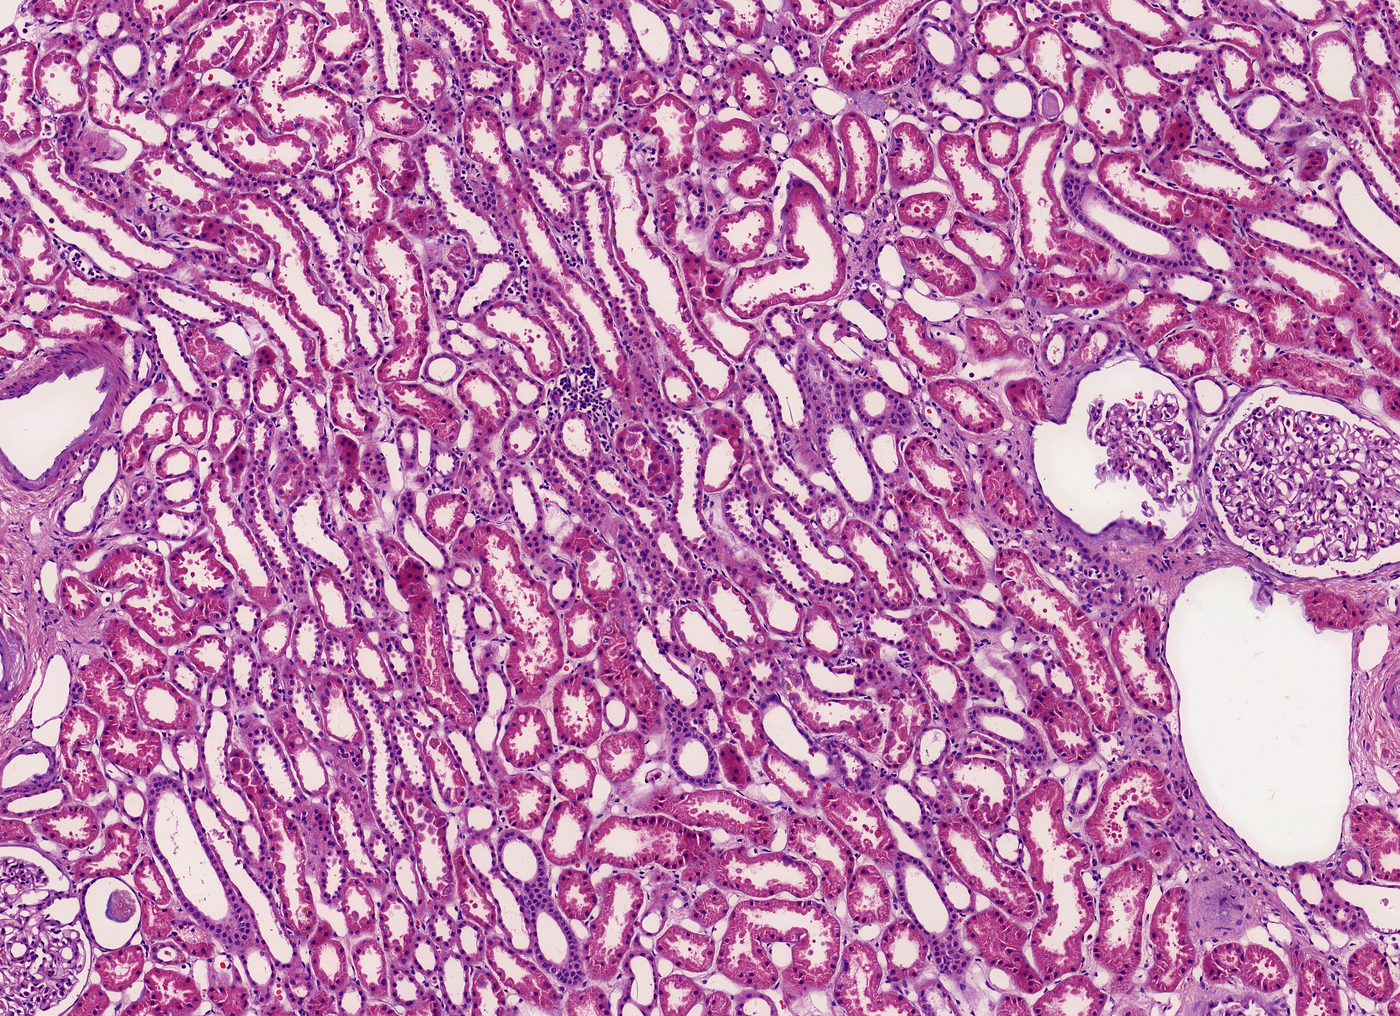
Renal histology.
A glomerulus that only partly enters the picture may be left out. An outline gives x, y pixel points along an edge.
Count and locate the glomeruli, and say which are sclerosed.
3 glomeruli, none sclerosed.
Normal:
- (0, 845) (0, 1015) (69, 1015) (91, 987) (94, 956) (77, 872) (46, 845) (cut by the edge)
- (1100, 348) (1062, 364) (1033, 395) (1020, 435) (1026, 475) (1046, 512) (1116, 553) (1158, 555) (1194, 535) (1198, 413) (1174, 378) (1140, 353)
- (1226, 410) (1206, 451) (1207, 494) (1249, 563) (1286, 582) (1326, 589) (1399, 569) (1396, 407) (1348, 383) (1300, 381) (cut by the edge)